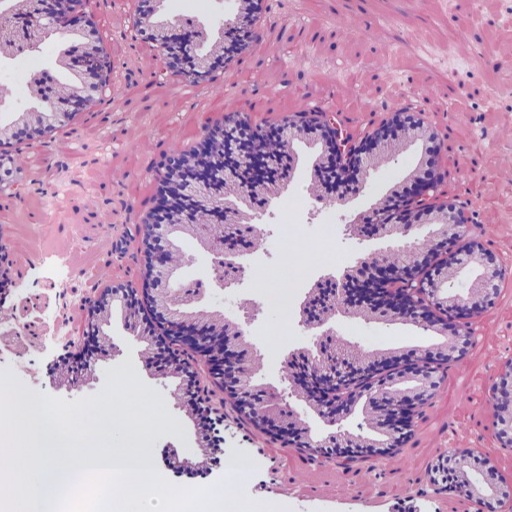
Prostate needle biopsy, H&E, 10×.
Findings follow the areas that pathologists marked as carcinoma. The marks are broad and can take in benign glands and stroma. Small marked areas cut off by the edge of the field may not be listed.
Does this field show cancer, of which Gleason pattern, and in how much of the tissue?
Benign prostatic tissue; no carcinoma.